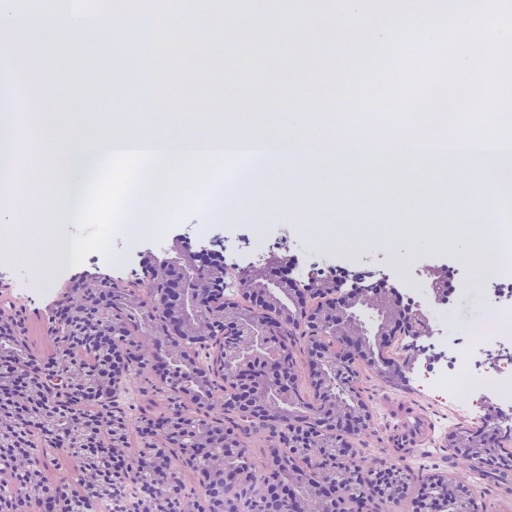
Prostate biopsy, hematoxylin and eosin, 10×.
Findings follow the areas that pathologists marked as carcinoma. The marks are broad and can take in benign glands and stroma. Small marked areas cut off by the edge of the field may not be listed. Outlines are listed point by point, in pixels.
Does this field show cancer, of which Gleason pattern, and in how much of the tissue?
Yes: prostatic adenocarcinoma, Gleason pattern 4.
Pattern 4 in about 85% of the tissue.
Pattern 4:
(0, 281) (0, 511) (511, 511) (511, 453) (412, 401) (393, 297) (198, 275) (44, 309)